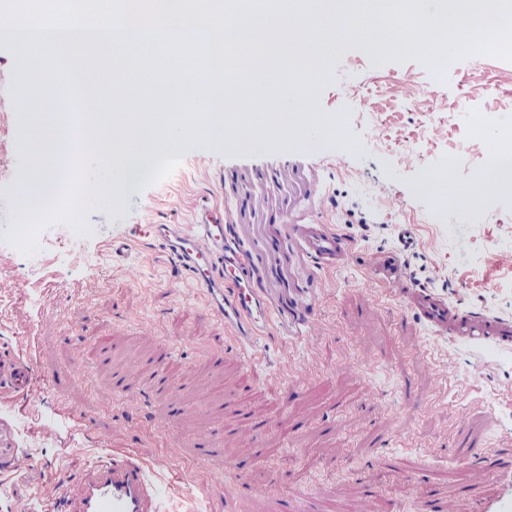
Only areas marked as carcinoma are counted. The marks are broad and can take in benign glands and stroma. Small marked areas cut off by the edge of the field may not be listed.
Prostate tissue from a needle core, H&E.
No carcinoma. Benign prostate.